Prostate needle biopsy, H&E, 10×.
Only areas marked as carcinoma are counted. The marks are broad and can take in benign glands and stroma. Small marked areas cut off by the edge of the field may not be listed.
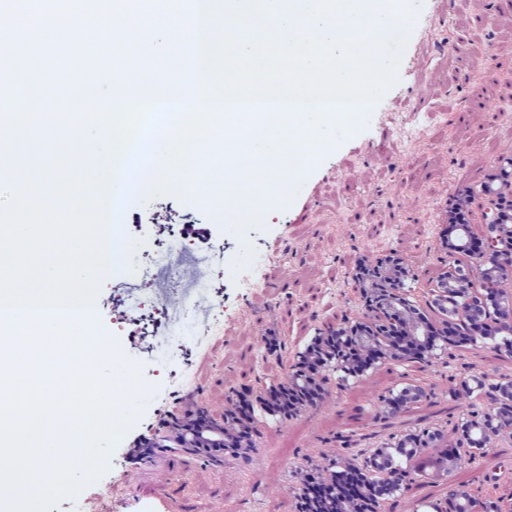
Adenocarcinoma, Gleason pattern 4 in about 30% of the tissue.
Cribriform pattern: absent.